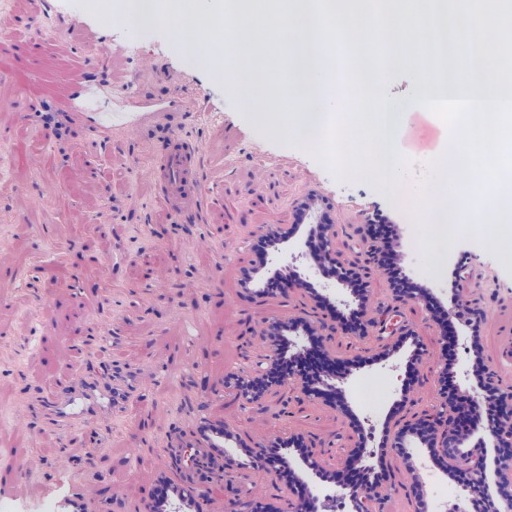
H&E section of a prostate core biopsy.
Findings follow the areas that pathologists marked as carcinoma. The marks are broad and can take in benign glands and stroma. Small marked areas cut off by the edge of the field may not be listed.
Benign prostatic tissue; no carcinoma.